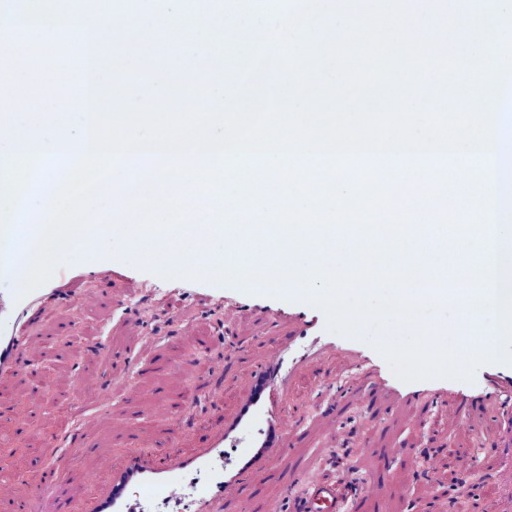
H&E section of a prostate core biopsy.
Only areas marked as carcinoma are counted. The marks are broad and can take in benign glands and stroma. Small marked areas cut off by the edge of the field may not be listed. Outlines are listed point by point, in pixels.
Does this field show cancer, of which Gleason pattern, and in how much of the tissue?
No carcinoma. Benign prostate.